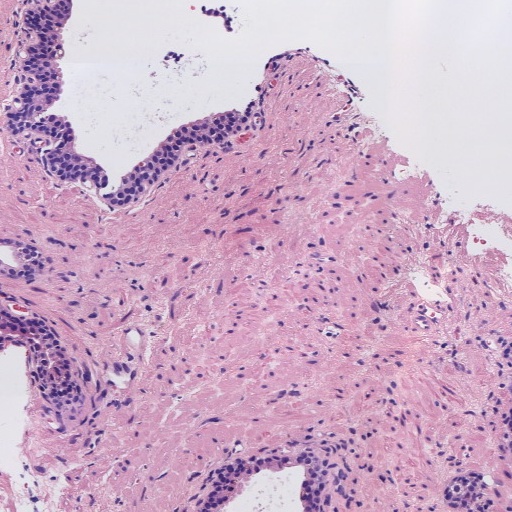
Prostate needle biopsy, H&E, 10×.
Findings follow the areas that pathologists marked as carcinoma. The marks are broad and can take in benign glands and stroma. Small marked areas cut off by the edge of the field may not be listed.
No carcinoma. Benign prostate.